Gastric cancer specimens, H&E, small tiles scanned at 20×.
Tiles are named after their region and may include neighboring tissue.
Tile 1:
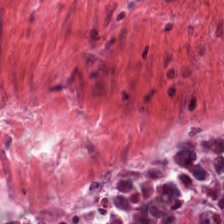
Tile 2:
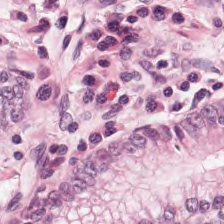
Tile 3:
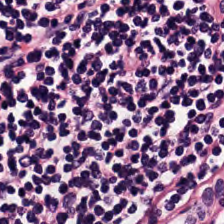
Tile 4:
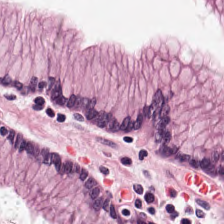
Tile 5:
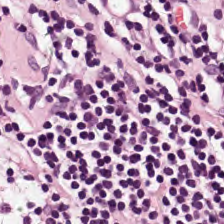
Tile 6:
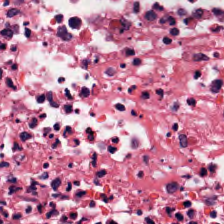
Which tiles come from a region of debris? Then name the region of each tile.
Tile 6.
Tile 1: muscle.
Tile 2: normal mucosa.
Tile 3: lymphocyte aggregate.
Tile 4: normal mucosa.
Tile 5: lymphocyte aggregate.
Tile 6: debris.